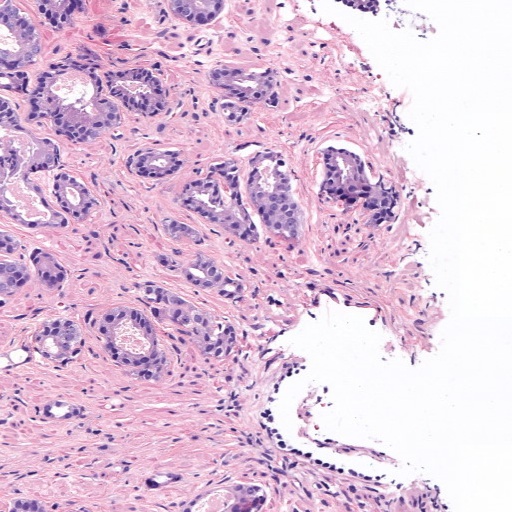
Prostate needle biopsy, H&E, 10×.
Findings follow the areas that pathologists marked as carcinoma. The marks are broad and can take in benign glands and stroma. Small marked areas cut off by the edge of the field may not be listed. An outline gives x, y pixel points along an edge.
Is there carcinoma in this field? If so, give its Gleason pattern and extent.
Yes: prostatic adenocarcinoma, Gleason pattern 3.
Pattern 3 in about 20% of the tissue.
Pattern 3:
232,0 163,0 171,27 149,58 126,70 97,68 72,51 65,35 84,0 0,4 0,297 27,283 32,235 81,223 127,181 182,172 187,157 173,145 184,132 168,118 169,103 199,93 250,103 268,92 261,68 227,71 217,62 220,18